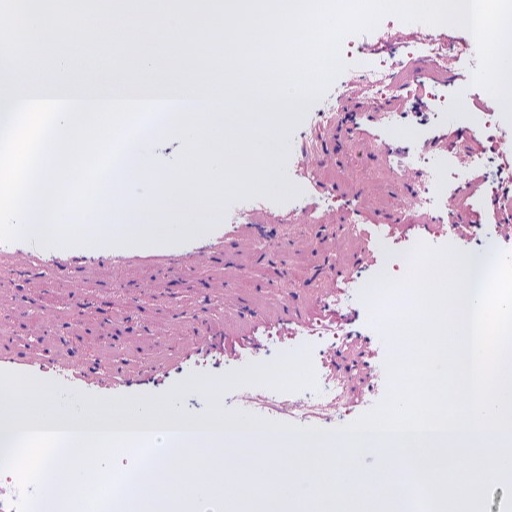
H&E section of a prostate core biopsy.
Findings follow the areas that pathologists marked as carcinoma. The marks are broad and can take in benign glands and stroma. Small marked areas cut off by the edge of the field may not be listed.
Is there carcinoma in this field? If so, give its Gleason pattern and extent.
No carcinoma. Benign prostate.